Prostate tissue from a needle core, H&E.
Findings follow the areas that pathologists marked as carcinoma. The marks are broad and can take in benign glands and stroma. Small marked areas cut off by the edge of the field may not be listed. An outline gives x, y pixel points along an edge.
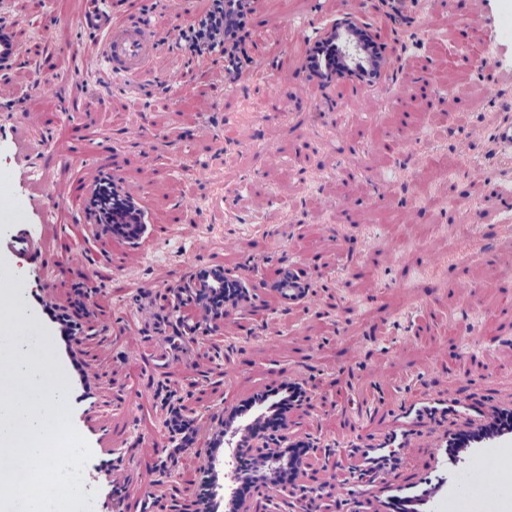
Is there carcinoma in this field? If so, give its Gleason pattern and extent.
No carcinoma. Benign prostate.